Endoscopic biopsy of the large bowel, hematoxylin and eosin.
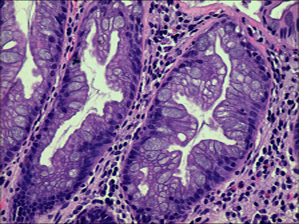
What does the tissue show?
Serrated adenoma.